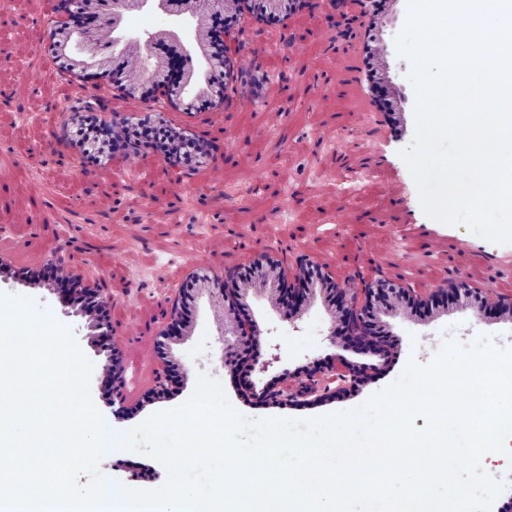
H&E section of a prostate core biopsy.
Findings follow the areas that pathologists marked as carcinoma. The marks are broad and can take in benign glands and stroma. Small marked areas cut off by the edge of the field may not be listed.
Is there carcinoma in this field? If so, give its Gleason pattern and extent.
Benign prostatic tissue; no carcinoma.